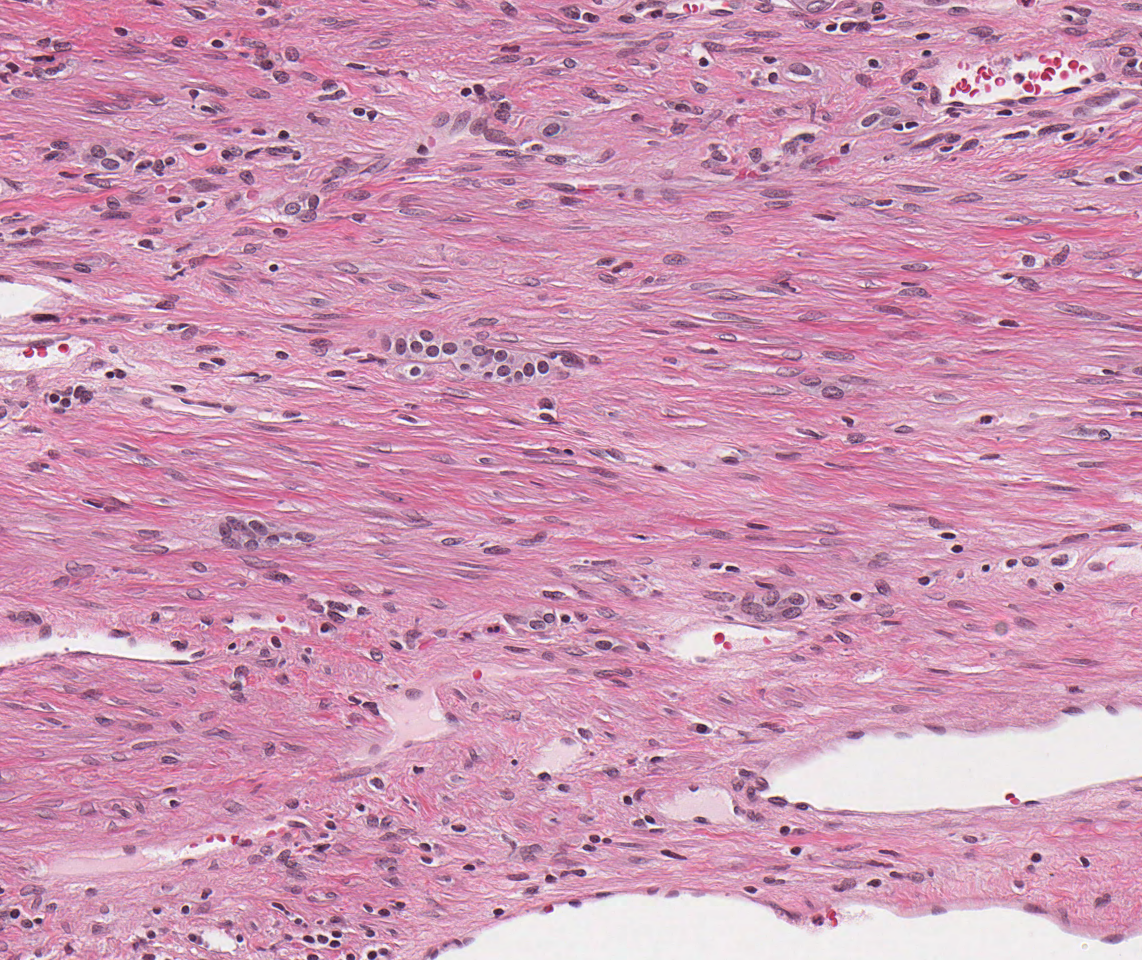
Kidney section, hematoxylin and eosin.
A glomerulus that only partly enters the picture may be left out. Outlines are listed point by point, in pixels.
This field holds no glomerulus.